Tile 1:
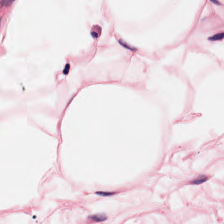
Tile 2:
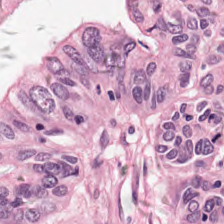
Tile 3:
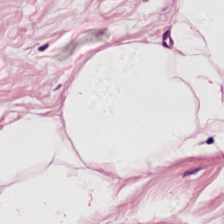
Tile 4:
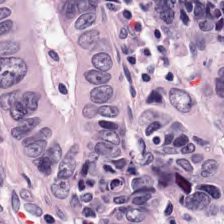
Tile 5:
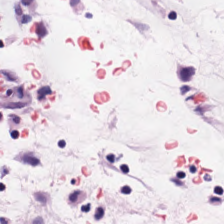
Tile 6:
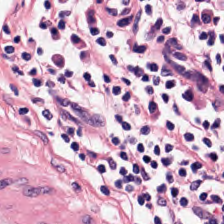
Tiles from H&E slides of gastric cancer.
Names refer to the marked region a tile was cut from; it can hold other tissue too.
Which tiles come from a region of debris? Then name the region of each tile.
None of them.
Tile 1: adipose tissue.
Tile 2: tumor epithelium.
Tile 3: adipose tissue.
Tile 4: tumor epithelium.
Tile 5: mucus.
Tile 6: lymphocyte aggregate.